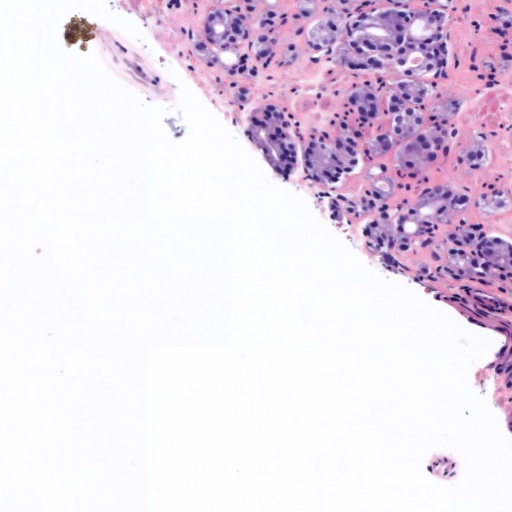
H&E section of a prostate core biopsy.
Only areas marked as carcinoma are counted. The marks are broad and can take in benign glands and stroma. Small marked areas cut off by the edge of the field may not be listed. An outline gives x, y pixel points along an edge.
Diagnosis: prostatic adenocarcinoma
Gleason pattern 4: about 80% of the tissue
Pattern 4:
(127, 0) (406, 274) (511, 321) (511, 232) (470, 181) (465, 102) (511, 76) (511, 0)